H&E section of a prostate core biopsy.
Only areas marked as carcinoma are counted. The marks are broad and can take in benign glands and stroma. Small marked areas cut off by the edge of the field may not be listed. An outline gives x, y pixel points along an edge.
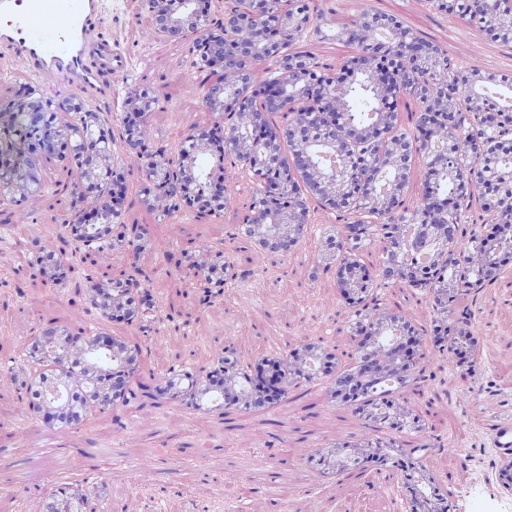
Prostatic adenocarcinoma, Gleason pattern 3 in nearly all of the tissue.
Pattern 3:
4,22 1,212 86,434 207,511 511,499 511,0 85,0 73,53